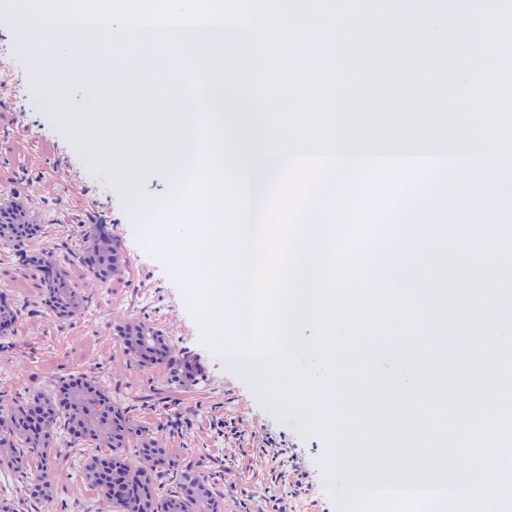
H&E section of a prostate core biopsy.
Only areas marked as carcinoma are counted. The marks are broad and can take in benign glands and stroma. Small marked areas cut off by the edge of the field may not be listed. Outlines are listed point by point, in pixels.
Adenocarcinoma of the prostate, Gleason pattern 4 in about 85% of the tissue.
Cribriform pattern: absent.
Pattern 4:
(0, 200) (0, 511) (327, 511) (209, 362) (163, 343) (114, 216) (92, 200) (77, 236) (51, 242) (35, 193)